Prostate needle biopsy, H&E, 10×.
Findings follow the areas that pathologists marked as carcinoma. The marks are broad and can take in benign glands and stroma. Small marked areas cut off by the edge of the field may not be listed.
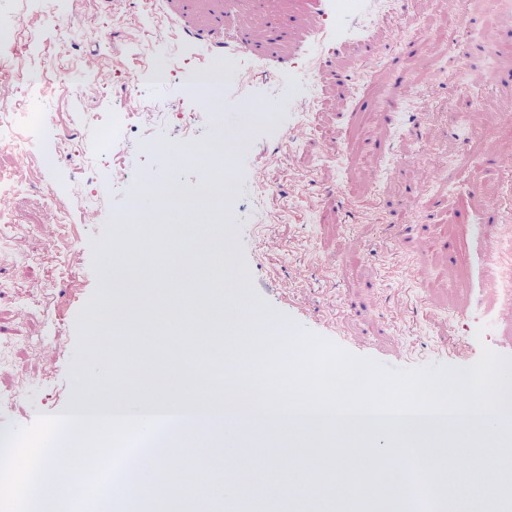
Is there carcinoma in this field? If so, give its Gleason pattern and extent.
No carcinoma. Benign prostate.